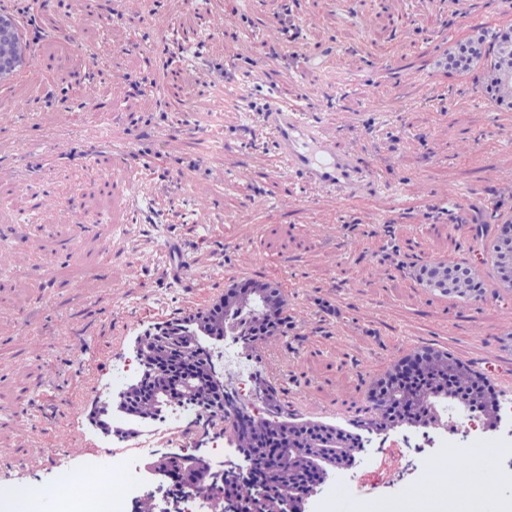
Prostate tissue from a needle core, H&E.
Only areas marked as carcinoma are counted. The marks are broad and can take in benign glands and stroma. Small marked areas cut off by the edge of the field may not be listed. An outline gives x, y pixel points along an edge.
Adenocarcinoma, Gleason pattern 4 in about 20% of the tissue.
Pattern 4:
(4, 0) (0, 0) (0, 97) (23, 75) (28, 55) (31, 55) (32, 62) (35, 58) (35, 44) (28, 51) (28, 33) (23, 20)
(125, 385) (146, 414) (185, 420) (191, 438) (221, 453) (229, 470) (216, 491) (221, 511) (308, 511) (361, 439) (363, 426) (458, 437) (486, 433) (511, 413) (511, 384) (504, 377) (456, 362) (430, 342) (392, 352) (352, 404) (300, 412) (268, 408) (249, 379) (249, 351) (257, 322) (282, 299) (282, 290) (257, 266) (215, 280) (182, 316) (143, 336)
(386, 259) (385, 269) (436, 302) (476, 304) (486, 331) (487, 349) (499, 359) (511, 364) (511, 319) (501, 306) (501, 294) (489, 285) (487, 275) (476, 258) (471, 255) (450, 255) (438, 262) (416, 263) (401, 262) (390, 257)
(511, 9) (435, 52) (428, 62) (428, 74) (451, 82) (482, 80) (499, 118) (511, 120)